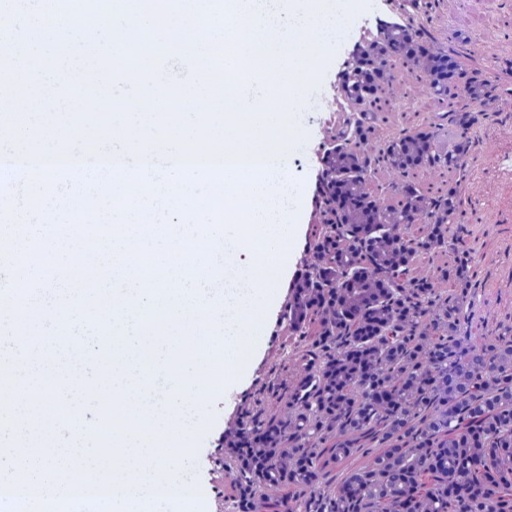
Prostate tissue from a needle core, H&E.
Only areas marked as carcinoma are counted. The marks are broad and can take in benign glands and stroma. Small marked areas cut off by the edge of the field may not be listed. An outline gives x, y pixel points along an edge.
Adenocarcinoma, Gleason pattern 4 in about 55% and pattern 5 in about 20% of the tissue.
Pattern 4:
396,24 358,46 333,97 275,327 215,442 208,484 230,511 416,511 388,501 381,477 338,465 330,410 400,295 406,222 392,185 474,132 497,83
511,416 489,428 465,429 417,448 409,466 435,497 456,509 511,505
Pattern 5:
461,181 448,189 442,201 418,184 405,185 401,200 433,211 437,225 420,244 421,257 457,251 438,284 433,275 403,276 399,313 366,356 355,396 371,393 390,422 382,447 370,459 372,467 390,469 429,439 511,409 511,341 500,350 487,342 472,347 463,337 469,304 481,289 473,225 456,222 467,194